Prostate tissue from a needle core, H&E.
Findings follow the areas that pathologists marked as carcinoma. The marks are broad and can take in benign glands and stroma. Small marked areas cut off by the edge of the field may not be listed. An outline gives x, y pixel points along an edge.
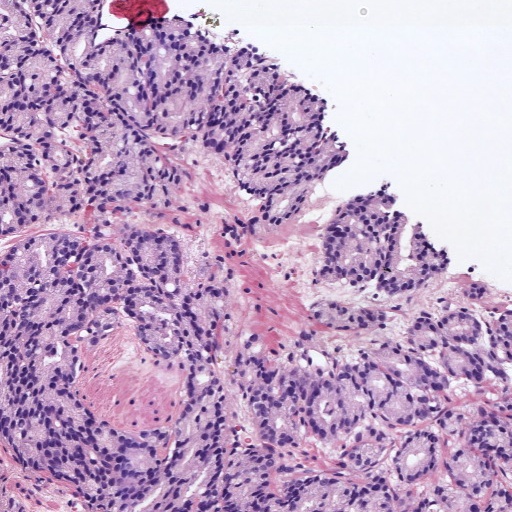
Adenocarcinoma, Gleason pattern 4 in nearly all of the tissue.
Cribriform pattern: absent.
Pattern 4:
0,0 0,511 511,511 511,287 454,269 389,179 326,190 351,151 319,87 201,5